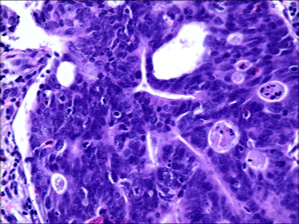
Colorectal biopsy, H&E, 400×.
Diagnosis: colorectal adenocarcinoma.